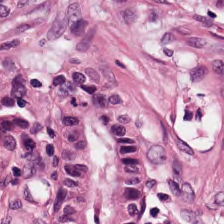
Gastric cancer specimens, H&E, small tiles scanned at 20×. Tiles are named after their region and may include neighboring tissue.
Tissue class: tumor epithelium.
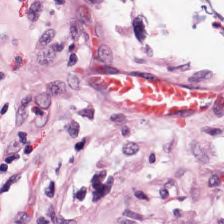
Tissue class: stroma.
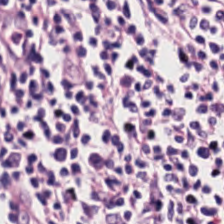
Tissue class: lymphocyte aggregate.
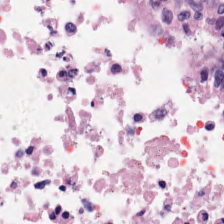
Tissue class: debris.